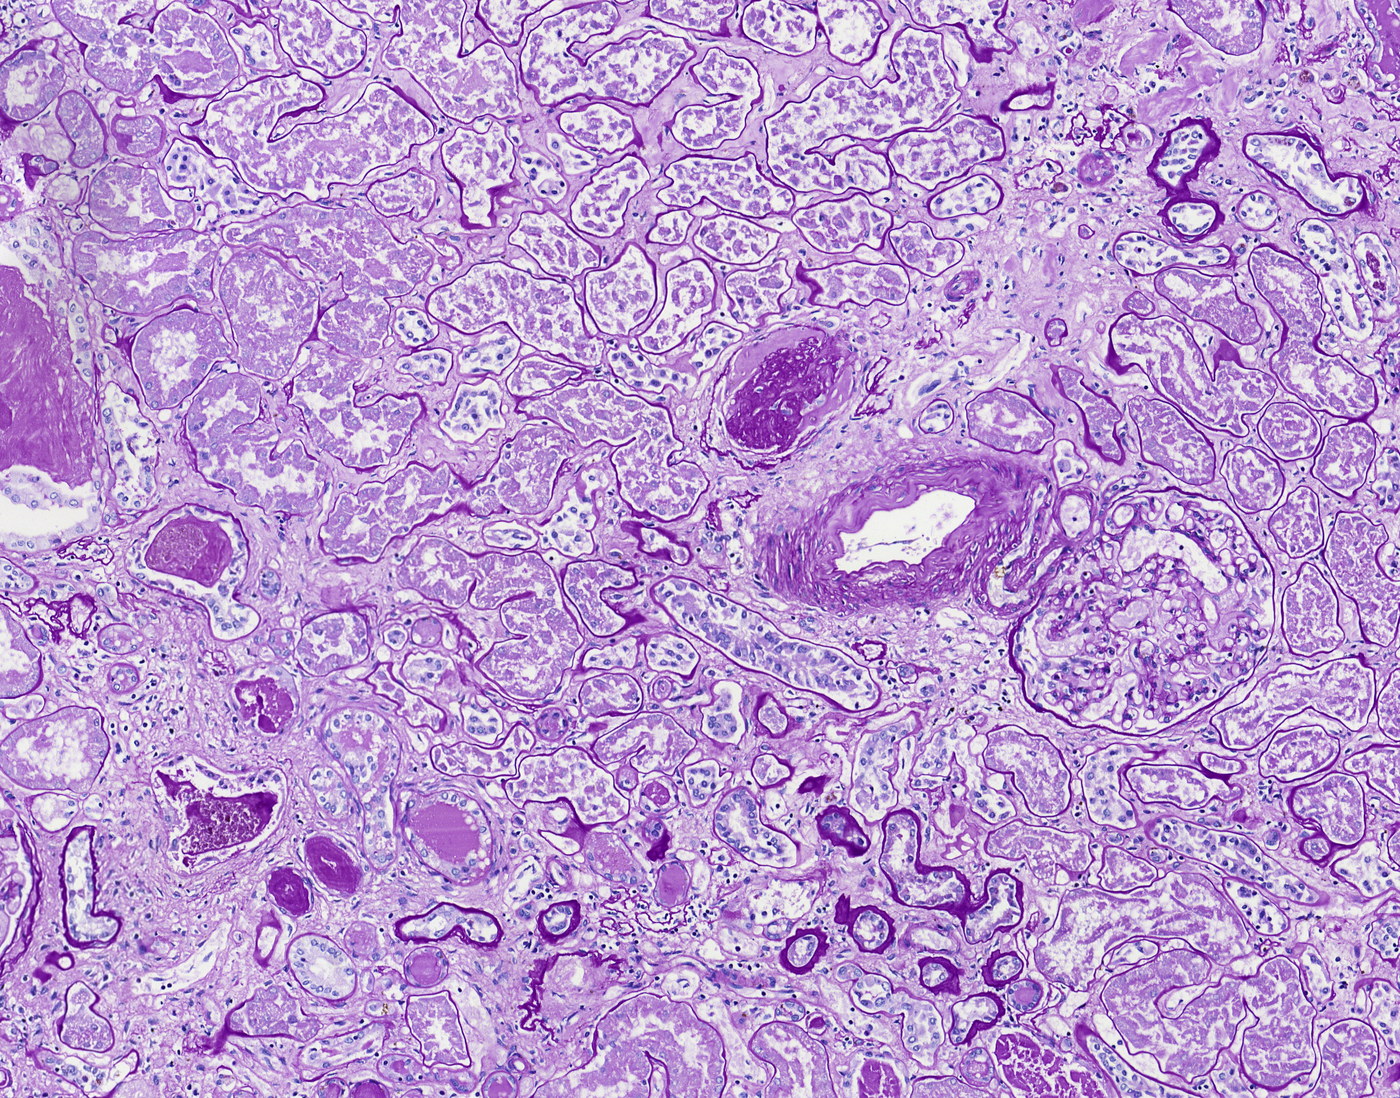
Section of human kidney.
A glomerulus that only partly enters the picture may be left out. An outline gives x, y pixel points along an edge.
4 glomeruli: 1 normal and 3 sclerosed.
Sclerosed:
- 0,221 0,545 52,553 100,545 131,514 132,471 85,307 50,228 (cut by the edge)
- 179,502 131,538 117,565 138,586 167,590 195,605 211,633 239,642 259,621 239,600 248,567 238,515 209,504
- 860,343 826,317 796,313 736,336 712,358 701,387 705,449 728,470 760,472 822,449 865,405 870,372
Normal:
- 1223,506 1147,489 1097,507 1003,639 1010,679 1038,713 1112,736 1155,733 1195,716 1239,678 1272,621 1269,582 1253,541